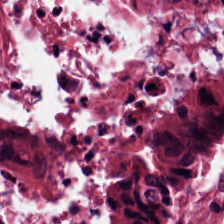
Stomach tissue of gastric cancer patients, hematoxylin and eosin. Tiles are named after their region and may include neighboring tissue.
Debris.
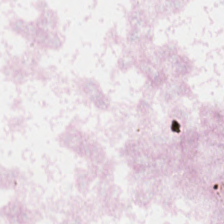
Mucus.
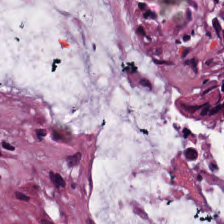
Mucus.
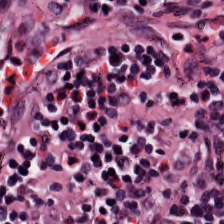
Lymphocyte aggregate.